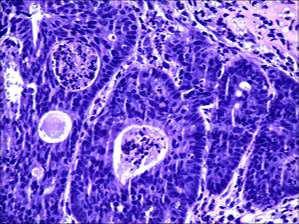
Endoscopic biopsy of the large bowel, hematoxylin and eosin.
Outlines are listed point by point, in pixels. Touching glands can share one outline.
Tumor epithelium:
0,0 0,223 183,223 201,168 219,194 245,152 246,199 298,197 289,75 245,59 230,67 205,35 171,34 162,49 182,83 136,66 87,118 133,53 130,4
Impression: colorectal adenocarcinoma.